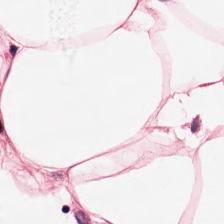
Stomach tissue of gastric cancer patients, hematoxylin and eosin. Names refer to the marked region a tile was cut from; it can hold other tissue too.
Tissue class: adipose tissue.